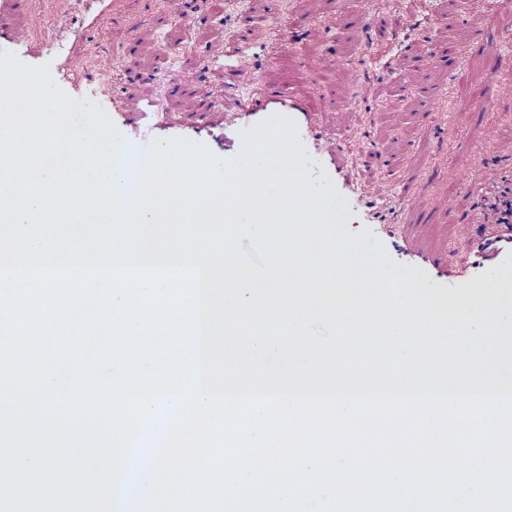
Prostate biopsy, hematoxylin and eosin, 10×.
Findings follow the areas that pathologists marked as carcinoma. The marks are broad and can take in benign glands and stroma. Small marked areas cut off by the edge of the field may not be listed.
No carcinoma. Benign prostate.